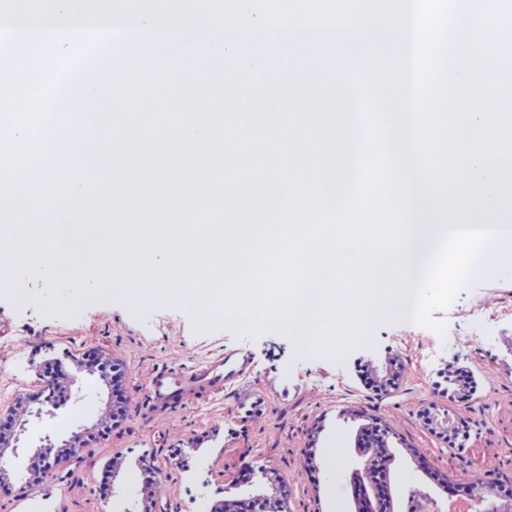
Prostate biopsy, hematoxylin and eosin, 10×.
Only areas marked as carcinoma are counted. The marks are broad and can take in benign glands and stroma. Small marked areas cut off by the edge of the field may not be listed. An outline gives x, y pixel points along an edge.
Prostatic adenocarcinoma, Gleason pattern 4 in about 85% of the tissue.
Pattern 4:
511,320 471,334 453,380 416,355 374,355 370,379 348,389 270,380 229,346 54,346 0,326 0,376 33,394 0,465 0,501 14,511 75,477 80,511 109,511 135,468 138,504 120,511 156,511 158,491 182,511 325,511 319,445 341,422 352,426 351,511 511,511